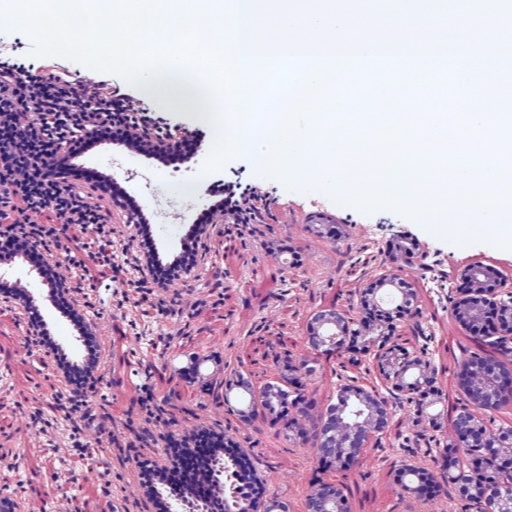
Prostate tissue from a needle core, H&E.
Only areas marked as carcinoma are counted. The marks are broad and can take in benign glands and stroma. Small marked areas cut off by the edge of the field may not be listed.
Adenocarcinoma of the prostate, Gleason pattern 3 in about 20% and pattern 4 in under 5% of the tissue.